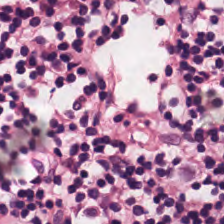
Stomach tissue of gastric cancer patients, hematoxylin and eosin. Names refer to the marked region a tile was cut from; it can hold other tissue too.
Tissue type: lymphocyte aggregate.
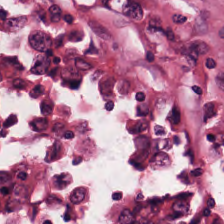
Tissue type: tumor epithelium.
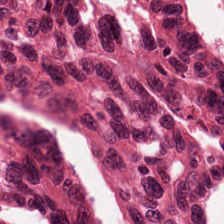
Tissue type: tumor epithelium.
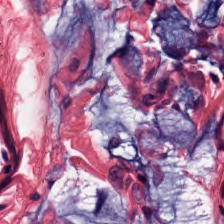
Tissue type: mucin.
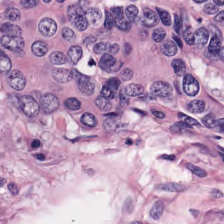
Tissue type: tumor epithelium.
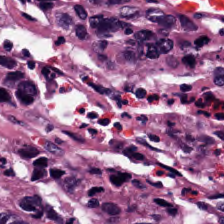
Tissue type: tumor epithelium.